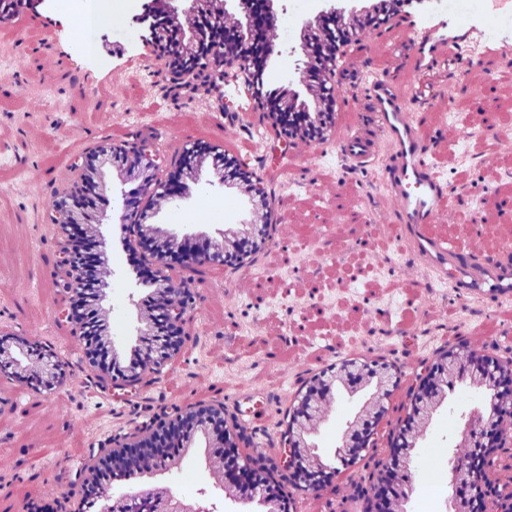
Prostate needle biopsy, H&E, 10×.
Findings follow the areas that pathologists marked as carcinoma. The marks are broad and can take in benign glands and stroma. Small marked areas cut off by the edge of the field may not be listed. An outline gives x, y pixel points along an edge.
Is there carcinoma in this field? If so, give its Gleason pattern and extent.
Benign prostatic tissue; no carcinoma.